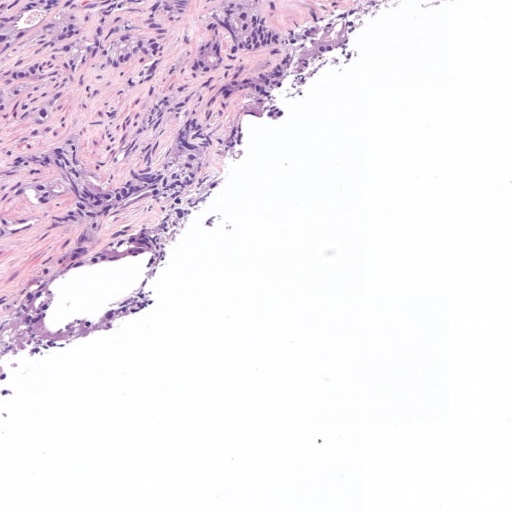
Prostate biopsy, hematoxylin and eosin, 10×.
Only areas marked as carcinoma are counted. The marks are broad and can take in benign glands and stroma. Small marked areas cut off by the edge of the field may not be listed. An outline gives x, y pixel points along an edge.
Prostatic adenocarcinoma, Gleason pattern 4 in about 75% of the tissue.
Pattern 4:
(293, 0) (0, 0) (0, 337) (54, 252) (208, 175) (246, 120) (281, 107) (314, 48)